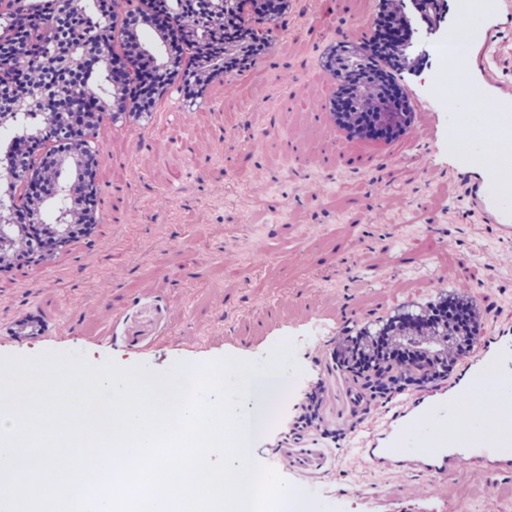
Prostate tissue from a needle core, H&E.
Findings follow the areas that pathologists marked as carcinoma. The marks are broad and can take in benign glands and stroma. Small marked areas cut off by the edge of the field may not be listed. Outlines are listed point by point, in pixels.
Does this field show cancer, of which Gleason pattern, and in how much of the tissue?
Yes: adenocarcinoma of the prostate, Gleason patterns 4 and 3.
Pattern 4 in about 15% and pattern 3 in about 5% of the tissue.
Cribriform glands are present.
Pattern 4:
112,0 0,0 0,273 38,257 16,193 40,148 97,145 101,121 117,129 129,122 131,68 117,48
135,1 142,8 139,11 150,10 163,19 166,16 178,26 187,56 182,76 187,107 195,110 214,81 228,74 248,73 257,64 261,52 270,48 273,42 269,33 246,28 242,18 245,4 249,3 257,11 261,25 267,26 281,21 291,0
Pattern 3:
80,143 61,144 48,151 27,184 25,215 36,241 47,250 61,252 91,234 98,221 95,154
135,8 125,16 119,40 120,50 132,68 134,102 131,120 136,128 143,128 151,121 163,97 175,89 182,75 185,56 174,28 163,22 161,16 142,13